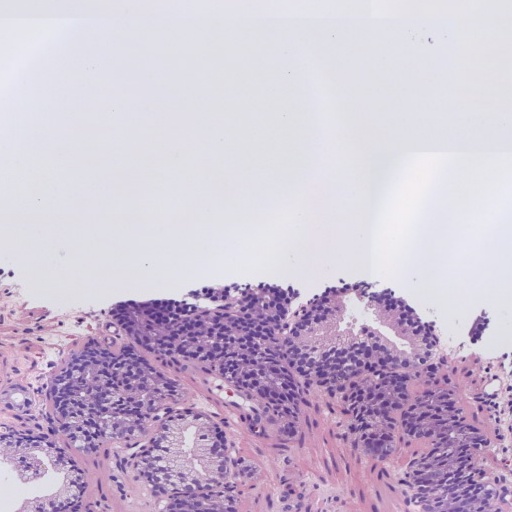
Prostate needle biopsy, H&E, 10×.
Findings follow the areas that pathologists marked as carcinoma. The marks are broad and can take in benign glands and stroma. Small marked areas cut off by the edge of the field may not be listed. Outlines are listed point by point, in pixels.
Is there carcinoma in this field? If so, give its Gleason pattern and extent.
Yes: adenocarcinoma of the prostate, Gleason patterns 4 and 3.
Pattern 4 in about 70% and pattern 3 in about 5% of the tissue.
Cribriform pattern: absent.
Pattern 4:
510,511 496,483 496,433 442,375 450,352 439,329 408,302 356,281 330,283 310,299 237,286 221,305 120,297 125,339 87,342 58,393 60,436 100,476 100,511 233,511 256,467 277,452 296,468 298,511 300,479 301,511 347,511 317,469 316,417 335,426 403,511
Pattern 3:
0,369 0,467 7,467 23,486 54,480 52,490 25,495 11,511 89,511 95,498 91,471 85,461 52,446 46,437 50,398 44,383 32,383 19,372